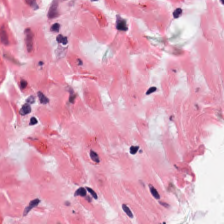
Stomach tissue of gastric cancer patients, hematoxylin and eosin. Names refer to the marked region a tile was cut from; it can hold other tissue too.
Region of smooth muscle.